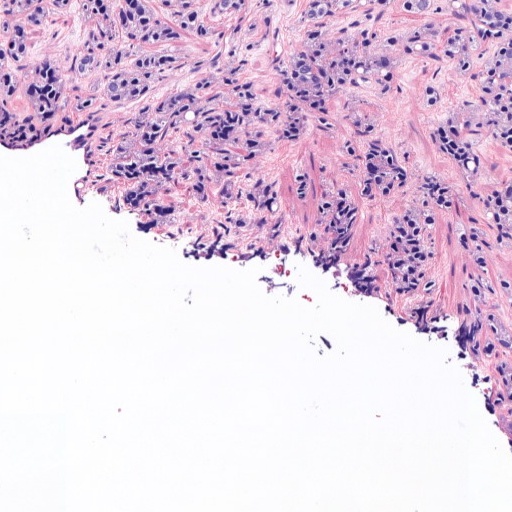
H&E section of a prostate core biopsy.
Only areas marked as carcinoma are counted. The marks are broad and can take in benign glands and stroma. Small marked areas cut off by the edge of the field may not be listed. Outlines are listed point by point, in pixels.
Adenocarcinoma, Gleason pattern 5 in about 80% of the tissue.
Pattern 5:
0,0 0,139 103,112 112,178 161,227 280,242 333,273 362,261 403,196 379,240 381,289 410,307 431,298 437,217 455,295 498,310 489,242 511,247 511,0 393,0 392,16 431,19 404,40 407,58 440,65 416,104 430,119 450,110 424,127 441,170 406,188 379,0